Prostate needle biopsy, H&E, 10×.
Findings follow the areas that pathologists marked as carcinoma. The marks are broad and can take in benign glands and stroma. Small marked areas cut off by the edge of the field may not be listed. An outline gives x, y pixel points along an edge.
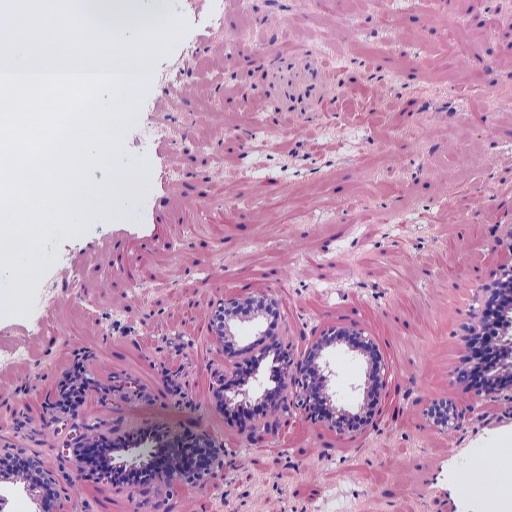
No carcinoma. Benign prostate.